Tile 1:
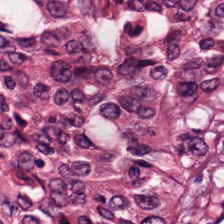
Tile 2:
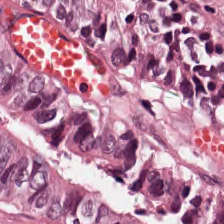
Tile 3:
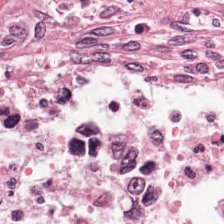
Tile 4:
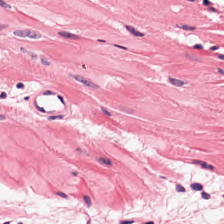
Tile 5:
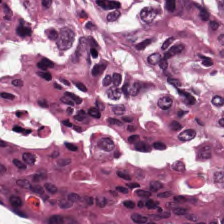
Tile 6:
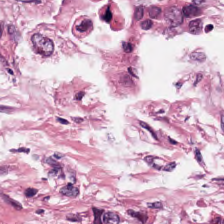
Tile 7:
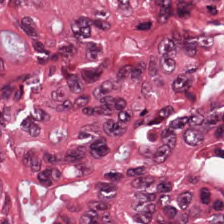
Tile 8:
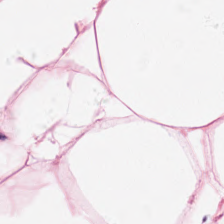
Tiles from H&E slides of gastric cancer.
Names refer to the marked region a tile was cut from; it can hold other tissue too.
Tile 1: tumor epithelium.
Tile 2: tumor epithelium.
Tile 3: debris.
Tile 4: smooth muscle.
Tile 5: tumor epithelium.
Tile 6: stroma.
Tile 7: tumor epithelium.
Tile 8: adipose tissue.